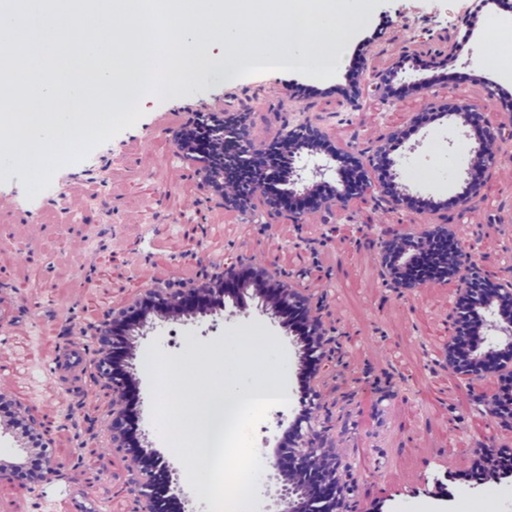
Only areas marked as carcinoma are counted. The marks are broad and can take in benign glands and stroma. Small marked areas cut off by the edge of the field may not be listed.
H&E section of a prostate core biopsy.
Benign prostatic tissue; no carcinoma.